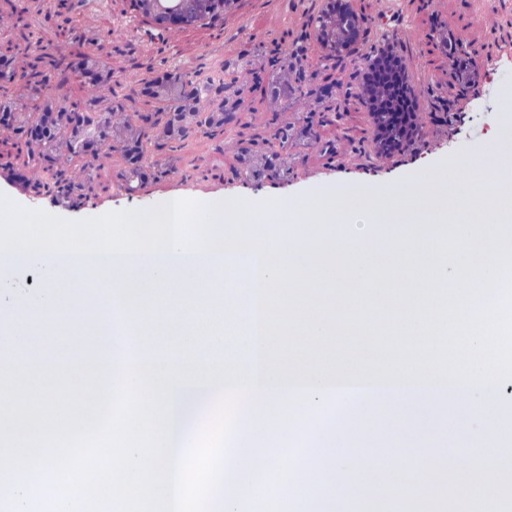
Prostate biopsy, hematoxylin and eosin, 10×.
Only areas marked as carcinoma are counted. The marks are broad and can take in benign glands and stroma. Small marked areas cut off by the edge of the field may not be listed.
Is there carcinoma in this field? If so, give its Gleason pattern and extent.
Yes: adenocarcinoma, Gleason patterns 5 and 4.
Pattern 5 in about 40% and pattern 4 in under 5% of the tissue.